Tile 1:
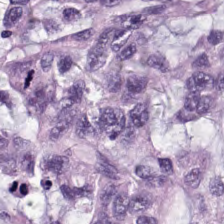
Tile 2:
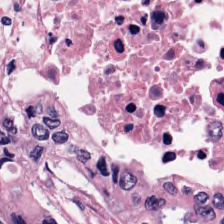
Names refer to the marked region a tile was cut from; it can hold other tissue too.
H&E tiles of stomach tissue.
Tile 1: tumor epithelium.
Tile 2: debris.